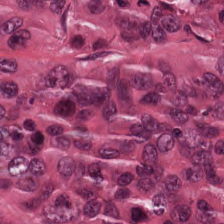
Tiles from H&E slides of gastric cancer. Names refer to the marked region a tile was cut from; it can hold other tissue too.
Tissue class: tumor epithelium.
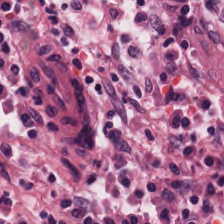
Tissue class: stroma.
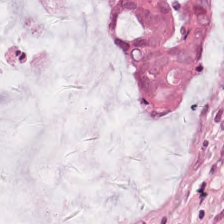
Tissue class: mucin.
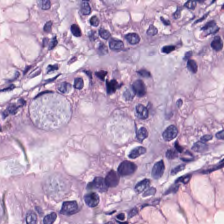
Tissue class: normal gastric mucosa.
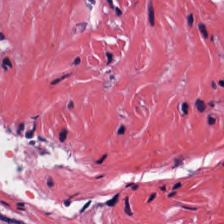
Tissue class: smooth muscle.
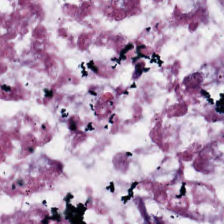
Tissue class: debris.